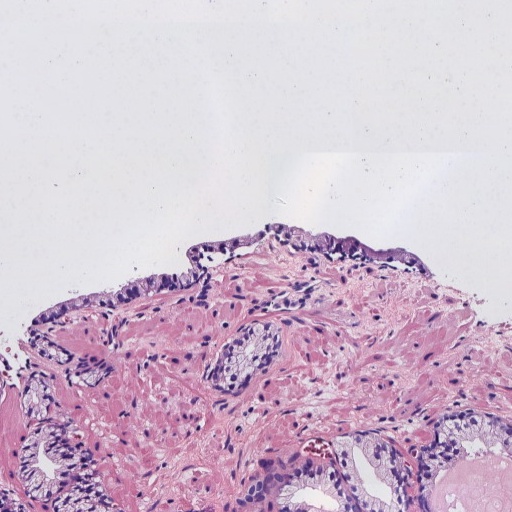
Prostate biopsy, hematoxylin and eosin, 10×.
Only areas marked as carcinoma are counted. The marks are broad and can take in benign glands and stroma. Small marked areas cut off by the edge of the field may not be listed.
No carcinoma. Benign prostate.